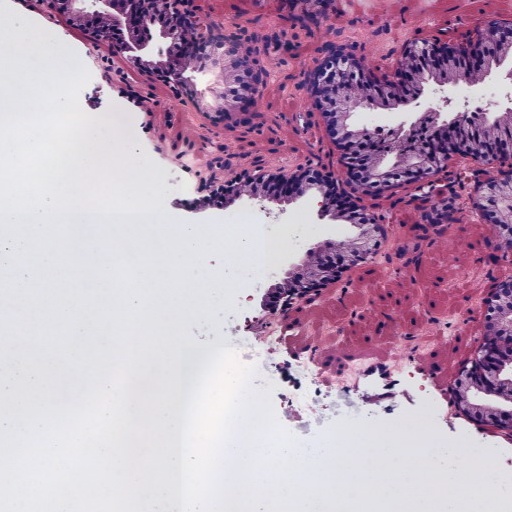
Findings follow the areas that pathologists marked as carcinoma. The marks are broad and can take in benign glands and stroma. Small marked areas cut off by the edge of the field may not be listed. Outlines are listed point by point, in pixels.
Prostate biopsy, hematoxylin and eosin, 10×.
Benign prostatic tissue; no carcinoma.